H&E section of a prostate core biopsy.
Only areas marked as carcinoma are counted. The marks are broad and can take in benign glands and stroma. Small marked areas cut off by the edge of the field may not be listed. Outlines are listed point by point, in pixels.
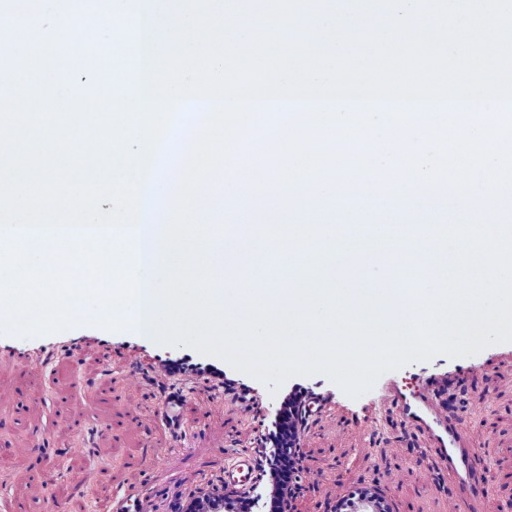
Benign prostatic tissue; no carcinoma.